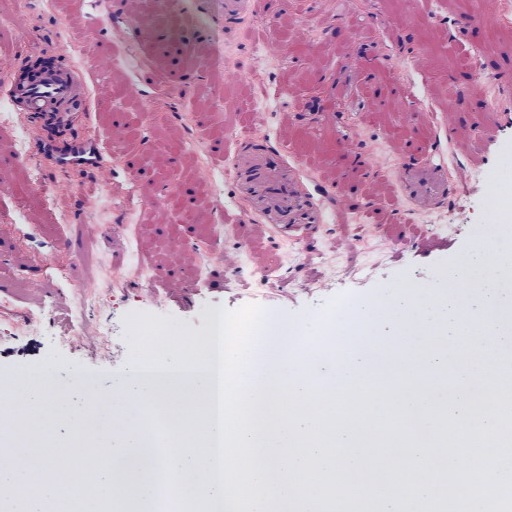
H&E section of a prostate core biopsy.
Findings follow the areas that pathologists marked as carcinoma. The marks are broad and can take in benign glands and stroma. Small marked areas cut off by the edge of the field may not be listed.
No carcinoma. Benign prostate.